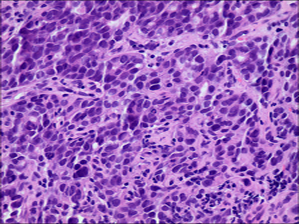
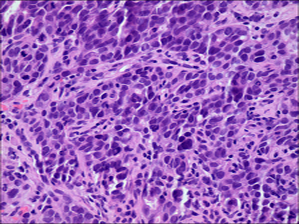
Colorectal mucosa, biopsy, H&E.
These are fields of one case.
Diagnosis: adenocarcinoma.